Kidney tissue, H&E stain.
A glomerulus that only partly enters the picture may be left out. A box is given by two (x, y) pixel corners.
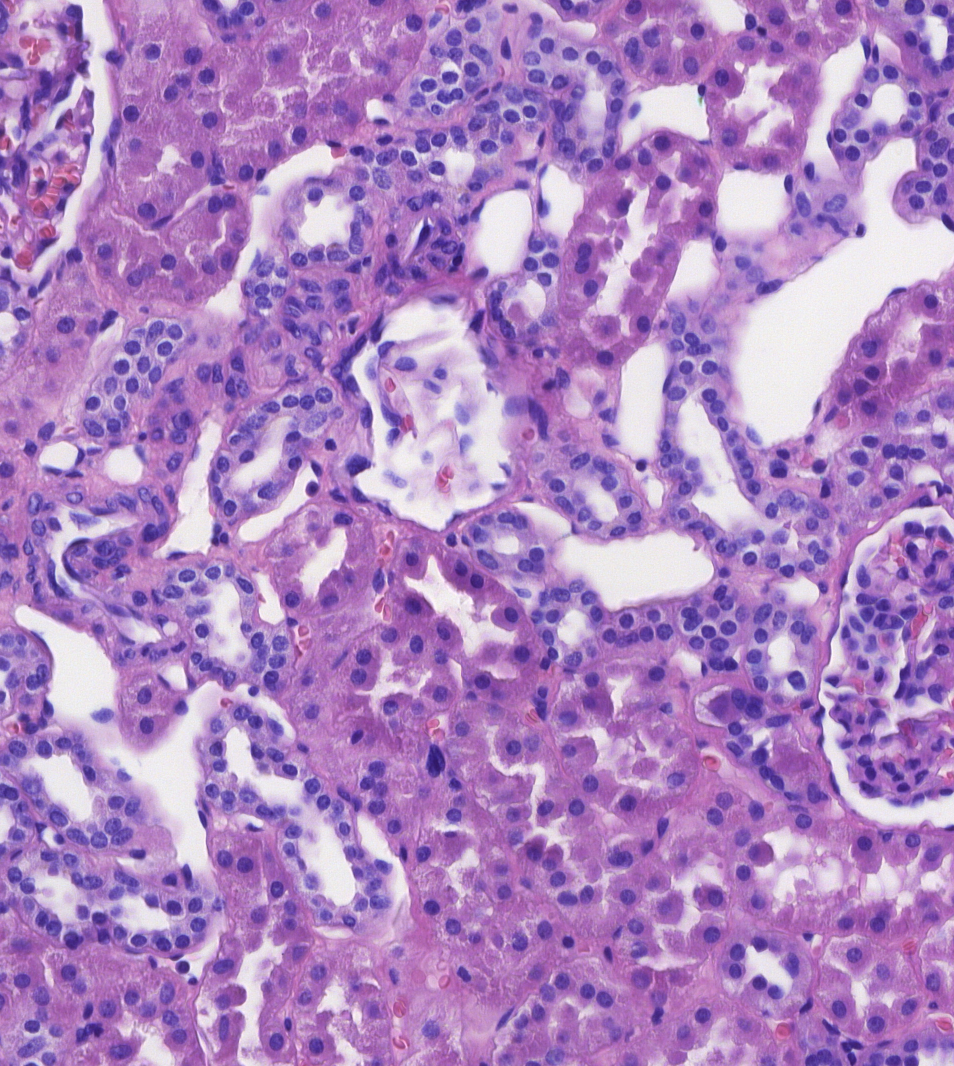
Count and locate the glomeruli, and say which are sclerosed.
2 glomeruli, none sclerotic.
Non-sclerosed:
- (0, 0)-(127, 295) (cut by the edge)
- (818, 498)-(953, 845) (cut by the edge)